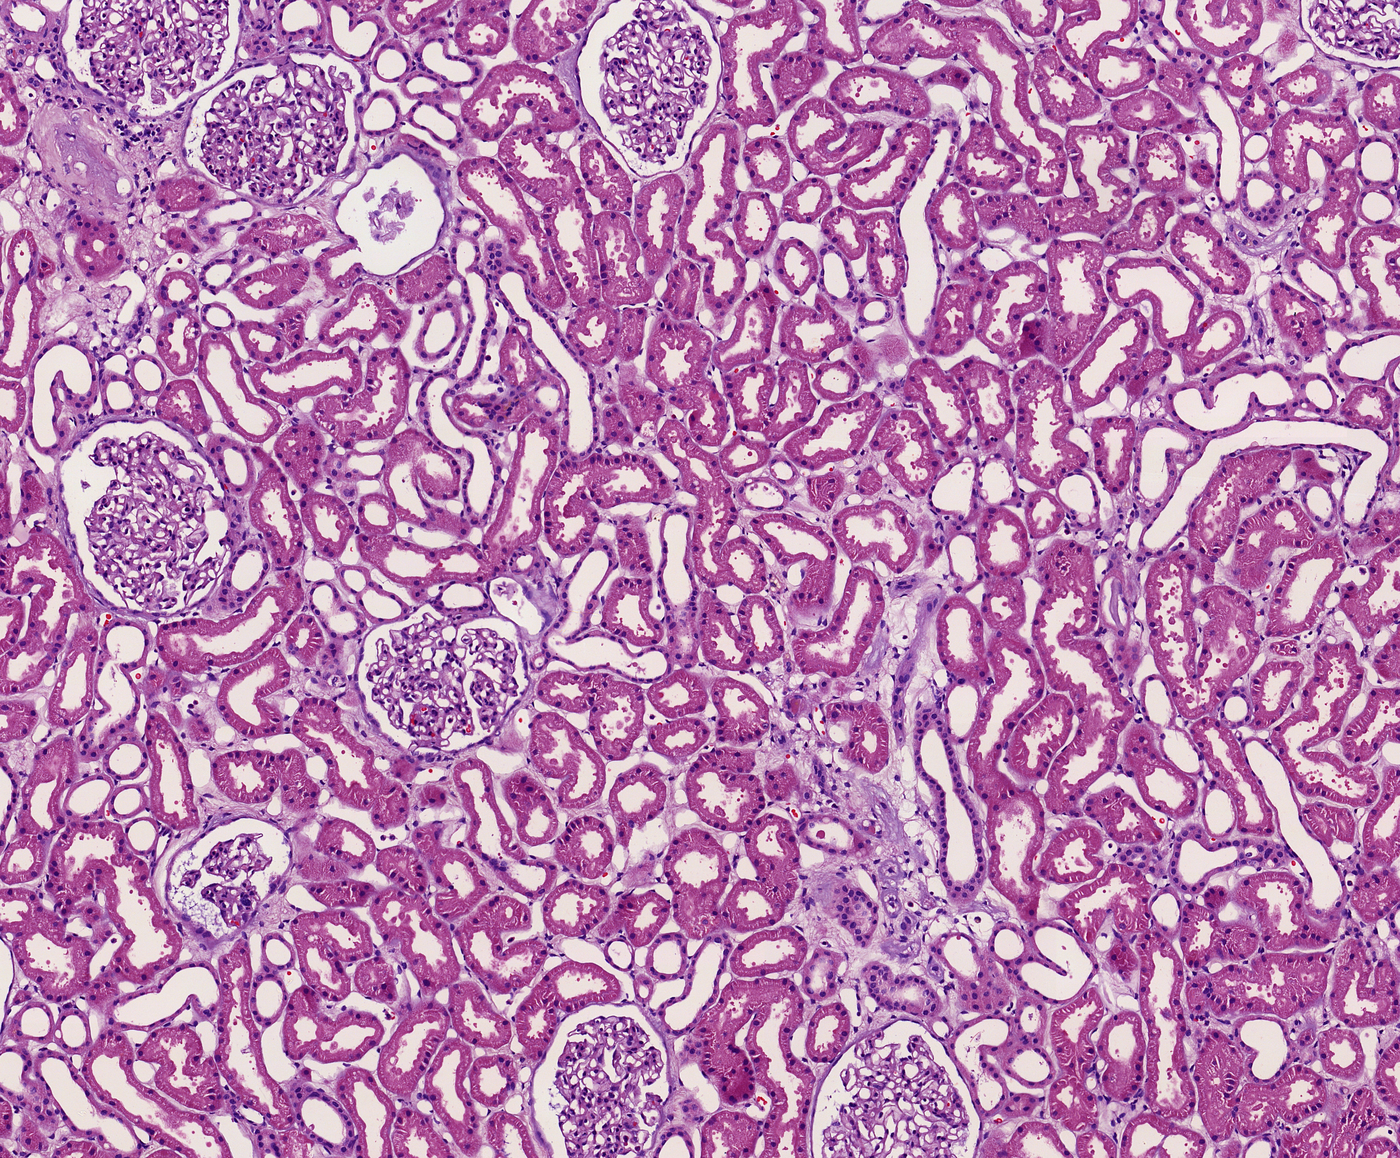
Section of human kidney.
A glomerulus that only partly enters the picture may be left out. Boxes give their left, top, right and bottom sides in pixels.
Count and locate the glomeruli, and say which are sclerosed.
10 glomeruli: 9 non-sclerosed and 1 sclerotic, so 10% are sclerotic.
Sclerotic:
- left=29, top=106, right=144, bottom=234
Non-sclerosed:
- left=54, top=415, right=245, bottom=619
- left=56, top=0, right=257, bottom=112 (cut by the edge)
- left=164, top=812, right=298, bottom=941
- left=189, top=51, right=372, bottom=216
- left=352, top=600, right=533, bottom=762
- left=519, top=1001, right=680, bottom=1157 (cut by the edge)
- left=567, top=0, right=727, bottom=178 (cut by the edge)
- left=796, top=1013, right=986, bottom=1157 (cut by the edge)
- left=1286, top=0, right=1399, bottom=71 (cut by the edge)